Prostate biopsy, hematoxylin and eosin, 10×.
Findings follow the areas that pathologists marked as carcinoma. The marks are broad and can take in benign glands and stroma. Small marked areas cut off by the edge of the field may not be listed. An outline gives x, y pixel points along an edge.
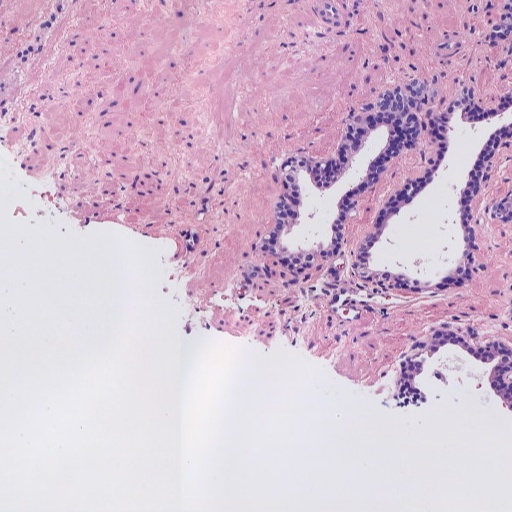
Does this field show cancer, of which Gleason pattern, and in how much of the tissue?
Benign prostatic tissue; no carcinoma.